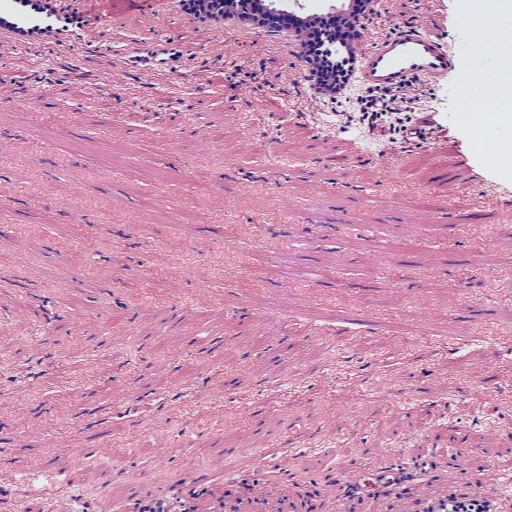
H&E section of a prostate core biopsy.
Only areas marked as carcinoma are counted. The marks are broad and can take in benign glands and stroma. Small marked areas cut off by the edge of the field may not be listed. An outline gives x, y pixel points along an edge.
No carcinoma. Benign prostate.